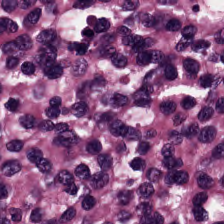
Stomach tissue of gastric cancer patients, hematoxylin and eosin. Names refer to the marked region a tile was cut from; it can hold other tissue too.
Tissue type: tumor epithelium.
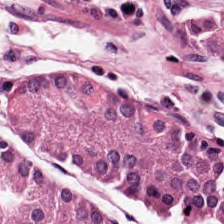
Tissue type: normal mucosa.
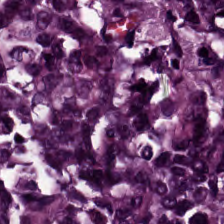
Tissue type: tumor epithelium.
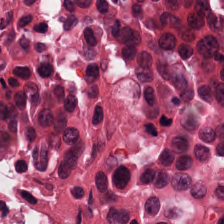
Tissue type: tumor epithelium.
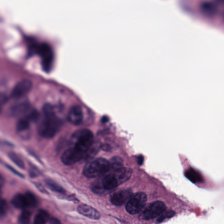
Tissue type: tumor epithelium.
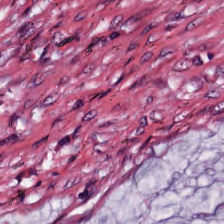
Tissue type: stroma.
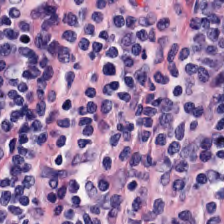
Tissue type: lymphocyte aggregate.
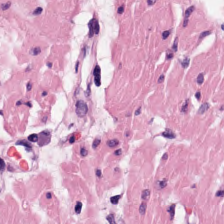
Tissue type: muscle.